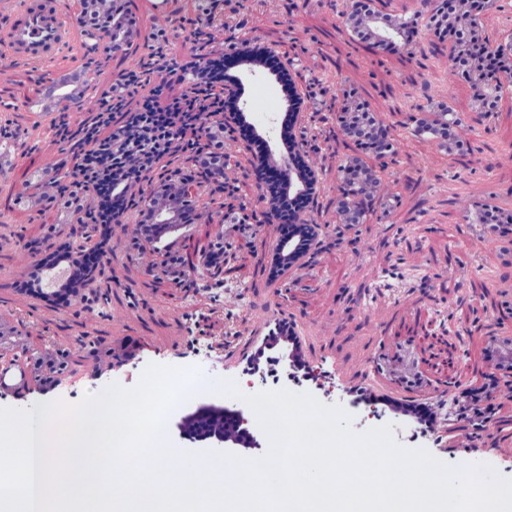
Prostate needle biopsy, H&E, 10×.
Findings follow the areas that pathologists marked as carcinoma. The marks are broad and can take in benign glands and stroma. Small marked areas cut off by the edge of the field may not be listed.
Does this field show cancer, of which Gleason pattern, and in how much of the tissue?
Yes: adenocarcinoma, Gleason pattern 4.
Pattern 4 in about 85% of the tissue.
Cribriform pattern: absent.